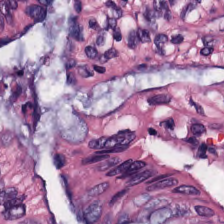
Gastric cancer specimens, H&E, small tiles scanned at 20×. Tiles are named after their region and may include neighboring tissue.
Region of tumor epithelium.
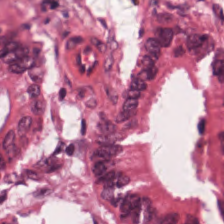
Region of tumor epithelium.